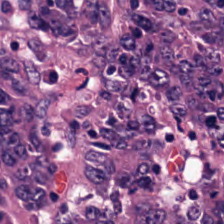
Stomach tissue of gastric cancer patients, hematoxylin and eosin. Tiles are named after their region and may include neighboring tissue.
Tissue type: tumor epithelium.